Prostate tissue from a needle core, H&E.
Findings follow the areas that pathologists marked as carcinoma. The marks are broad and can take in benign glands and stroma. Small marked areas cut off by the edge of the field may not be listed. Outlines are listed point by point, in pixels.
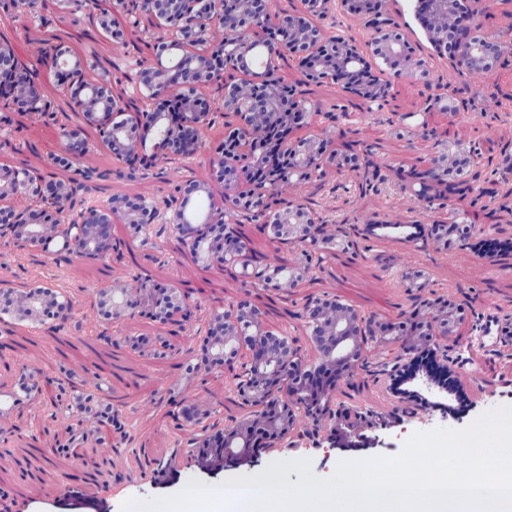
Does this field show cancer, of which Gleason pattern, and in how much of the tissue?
Yes: prostatic adenocarcinoma, Gleason pattern 4.
Pattern 4 in nearly all of the tissue.
Pattern 4:
0,0 0,496 164,491 511,364 511,0